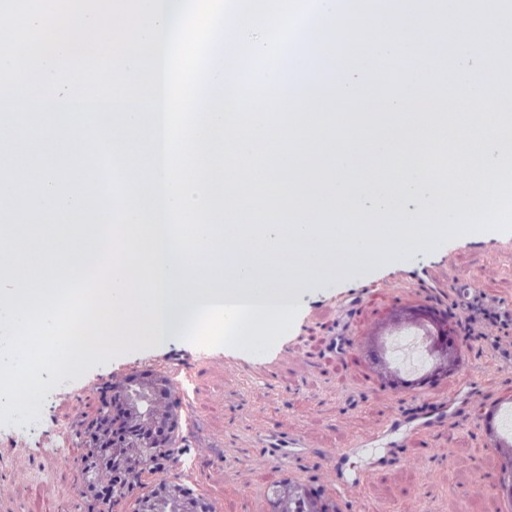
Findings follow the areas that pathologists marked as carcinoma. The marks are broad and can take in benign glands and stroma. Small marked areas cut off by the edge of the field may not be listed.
H&E section of a prostate core biopsy.
Prostatic adenocarcinoma, Gleason pattern 4 in about 20% and pattern 3 in about 10% of the tissue.